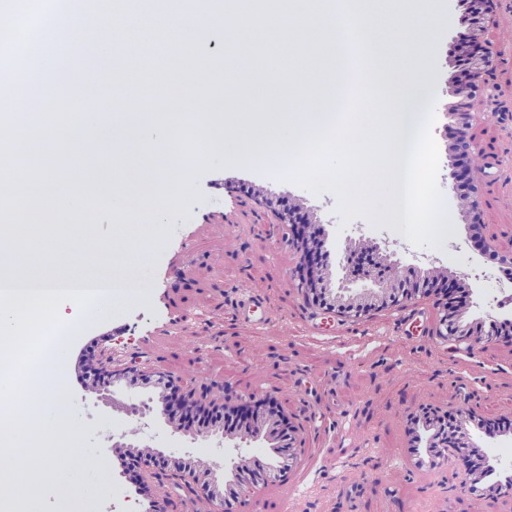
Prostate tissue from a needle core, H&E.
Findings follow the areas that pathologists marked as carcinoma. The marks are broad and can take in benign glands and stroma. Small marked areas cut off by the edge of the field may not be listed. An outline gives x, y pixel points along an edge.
No carcinoma. Benign prostate.